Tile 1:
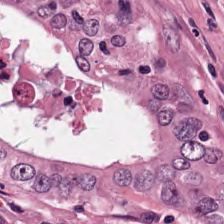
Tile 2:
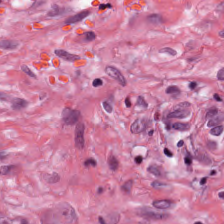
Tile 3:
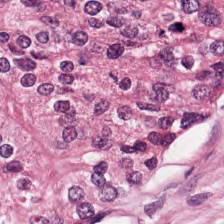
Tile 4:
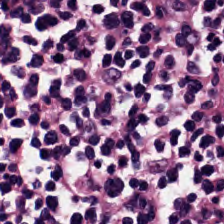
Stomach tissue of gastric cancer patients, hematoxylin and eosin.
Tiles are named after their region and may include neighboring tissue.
Tile 1: tumor epithelium.
Tile 2: stroma.
Tile 3: tumor epithelium.
Tile 4: lymphocyte aggregate.